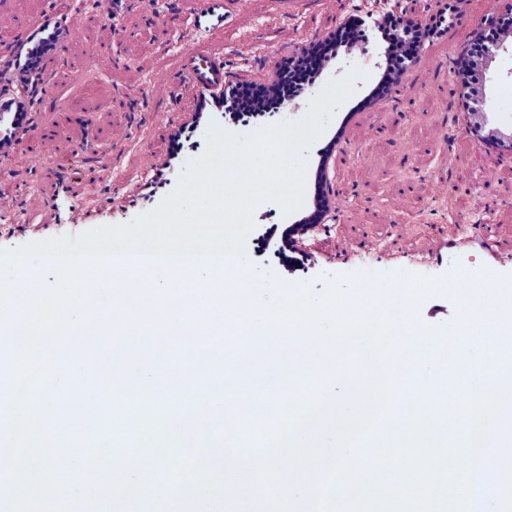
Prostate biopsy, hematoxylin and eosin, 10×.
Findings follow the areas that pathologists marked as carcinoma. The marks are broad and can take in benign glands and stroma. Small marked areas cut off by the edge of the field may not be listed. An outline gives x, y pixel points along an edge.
No carcinoma. Benign prostate.